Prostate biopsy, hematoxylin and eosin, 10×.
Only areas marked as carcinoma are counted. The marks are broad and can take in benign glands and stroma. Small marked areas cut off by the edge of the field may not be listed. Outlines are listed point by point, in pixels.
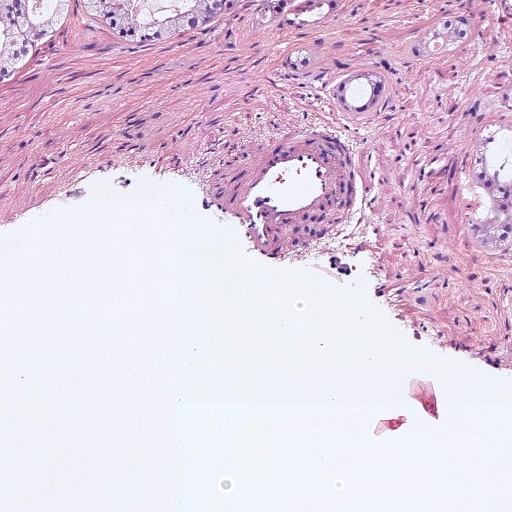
Diagnosis: adenocarcinoma
Gleason pattern 3: about 10% of the tissue
Pattern 3:
(0, 94) (30, 84) (63, 37) (111, 51) (152, 53) (231, 33) (243, 21) (236, 0) (0, 0)